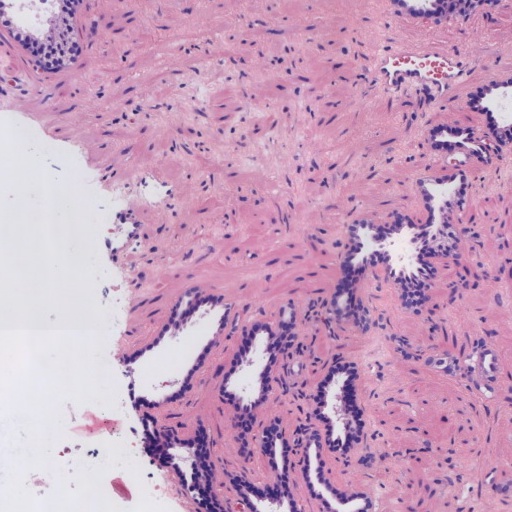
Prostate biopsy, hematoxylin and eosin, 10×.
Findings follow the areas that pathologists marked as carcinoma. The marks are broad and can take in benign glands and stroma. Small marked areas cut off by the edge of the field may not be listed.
Benign prostatic tissue; no carcinoma.